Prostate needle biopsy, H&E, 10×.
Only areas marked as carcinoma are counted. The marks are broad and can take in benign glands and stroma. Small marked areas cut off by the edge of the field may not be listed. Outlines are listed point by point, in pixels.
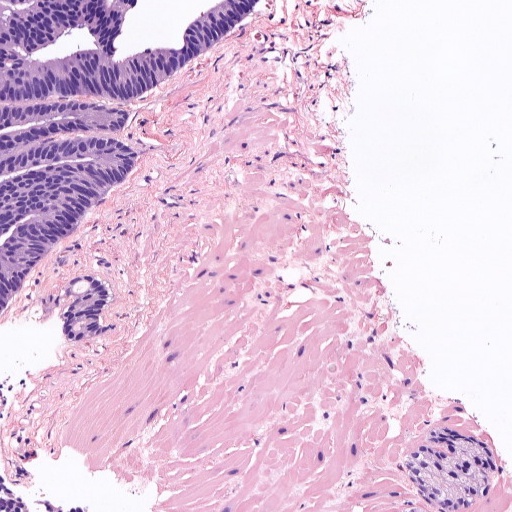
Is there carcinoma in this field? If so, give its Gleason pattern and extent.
Yes: prostatic adenocarcinoma, Gleason pattern 4.
Pattern 4 in under 5% of the tissue.
Pattern 4:
(502, 472) (478, 437) (461, 429) (436, 428) (429, 434) (429, 443) (412, 447) (395, 465) (414, 503) (392, 511) (468, 511) (491, 497)